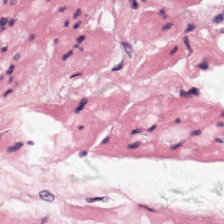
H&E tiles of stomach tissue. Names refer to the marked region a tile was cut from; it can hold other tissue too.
Region of smooth muscle.
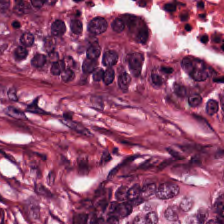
Region of tumor epithelium.
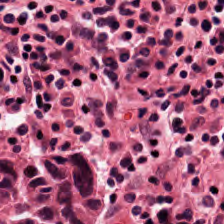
Region of lymphocyte aggregate.
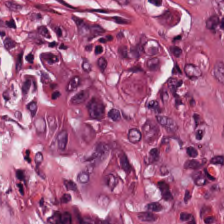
Region of tumor epithelium.
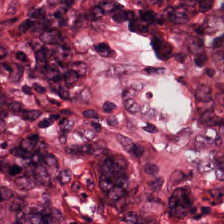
Region of tumor epithelium.
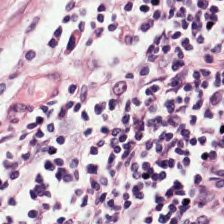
Region of lymphocyte aggregate.